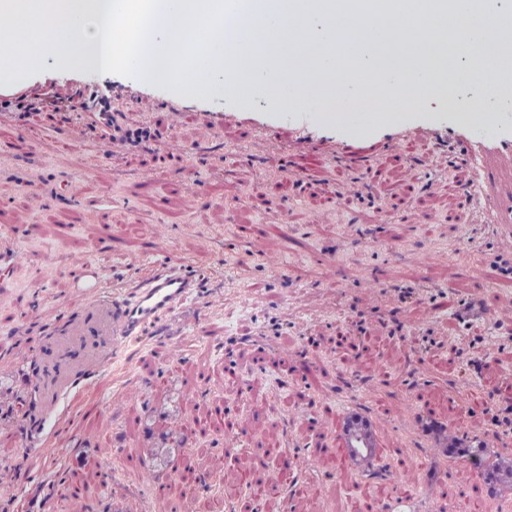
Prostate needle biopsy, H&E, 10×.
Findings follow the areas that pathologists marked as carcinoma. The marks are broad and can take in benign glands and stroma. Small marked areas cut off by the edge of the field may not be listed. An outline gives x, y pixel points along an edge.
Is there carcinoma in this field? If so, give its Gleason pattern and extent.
Yes: adenocarcinoma of the prostate, Gleason patterns 4 and 5.
Pattern 4 in under 5% and pattern 5 in under 5% of the tissue.
Cribriform pattern: absent.
Pattern 4:
350,411 344,419 341,429 346,437 346,447 353,471 365,480 379,481 392,479 398,481 398,475 397,477 389,468 388,463 376,453 372,419 367,411 363,408
413,414 420,433 434,444 434,451 427,464 427,486 436,486 437,473 443,460 447,459 454,463 465,464 474,471 479,480 483,497 487,501 497,502 502,499 504,492 511,492 511,460 509,458 499,459 487,438 475,436 474,434 457,433 442,420 430,418 424,414
Pattern 5:
34,360 26,361 10,375 0,378 0,442 8,438 7,425 14,417 13,402 19,398 26,404 30,401 34,385
197,353 177,364 176,372 169,376 161,394 146,392 136,400 135,411 144,424 146,438 153,444 145,459 145,469 151,476 162,478 176,465 179,454 192,444 191,438 181,435 177,426 181,416 179,400 185,372 199,357